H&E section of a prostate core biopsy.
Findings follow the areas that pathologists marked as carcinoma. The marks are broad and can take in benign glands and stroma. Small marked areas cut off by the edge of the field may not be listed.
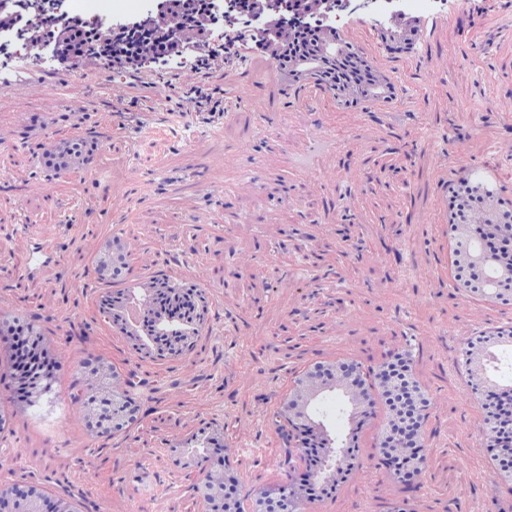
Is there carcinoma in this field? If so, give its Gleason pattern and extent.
Yes: adenocarcinoma, Gleason pattern 4.
Pattern 4 in about 45% of the tissue.
Cribriform glands are present.